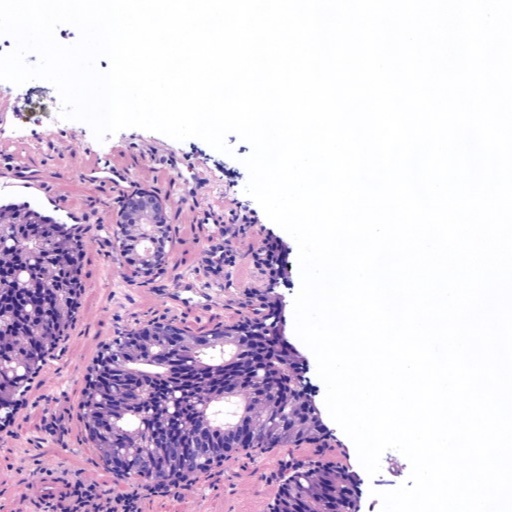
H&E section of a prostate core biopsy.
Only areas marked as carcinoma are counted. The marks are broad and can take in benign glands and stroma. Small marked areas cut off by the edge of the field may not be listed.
Adenocarcinoma, Gleason pattern 5 in about 25% and pattern 4 in about 10% of the tissue.